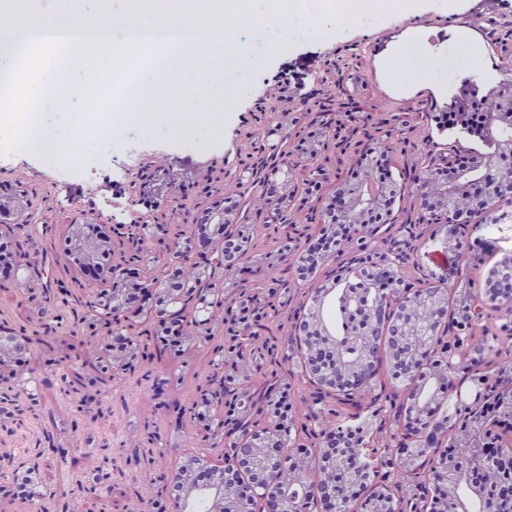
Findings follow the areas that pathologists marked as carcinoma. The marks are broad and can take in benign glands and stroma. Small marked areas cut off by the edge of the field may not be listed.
Prostate needle biopsy, H&E, 10×.
Adenocarcinoma of the prostate, Gleason pattern 4 in about 85% of the tissue.